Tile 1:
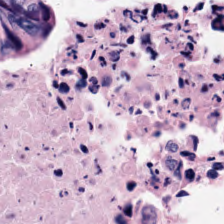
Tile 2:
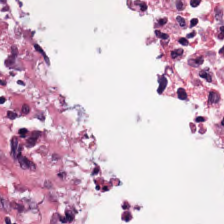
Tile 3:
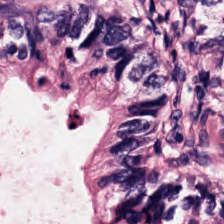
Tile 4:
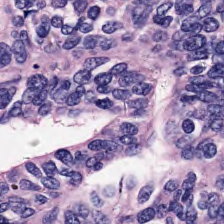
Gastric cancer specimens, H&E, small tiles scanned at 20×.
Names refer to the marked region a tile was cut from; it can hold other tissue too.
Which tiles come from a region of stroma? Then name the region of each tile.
None of them.
Tile 1: debris.
Tile 2: debris.
Tile 3: tumor epithelium.
Tile 4: tumor epithelium.